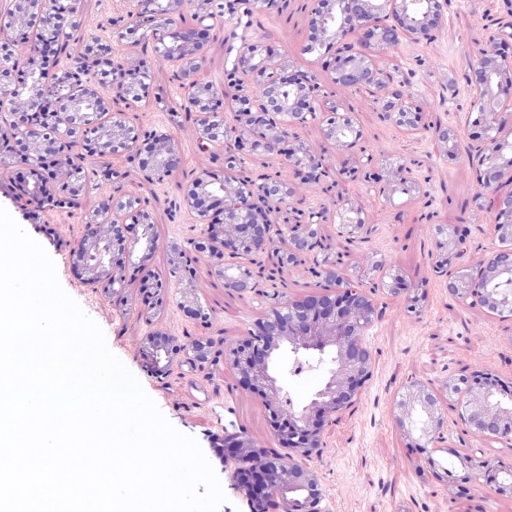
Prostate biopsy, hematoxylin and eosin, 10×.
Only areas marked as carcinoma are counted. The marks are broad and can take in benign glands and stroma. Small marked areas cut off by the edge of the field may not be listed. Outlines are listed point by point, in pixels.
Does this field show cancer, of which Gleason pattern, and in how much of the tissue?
Yes: adenocarcinoma of the prostate, Gleason patterns 4 and 3.
Pattern 4 in about 45% and pattern 3 in about 10% of the tissue.
Pattern 4:
0,0 0,201 50,246 70,288 117,302 136,339 173,310 208,319 184,250 159,233 145,203 105,183 77,151 82,134 109,114 172,135 196,169 220,165 277,226 285,260 316,246 321,205 297,204 326,187 322,165 250,93 220,100 202,68 206,29 175,14 132,17 111,0
511,0 488,10 441,0 447,26 429,48 371,16 323,63 330,79 365,85 376,95 376,119 390,141 371,160 364,186 409,226 400,242 421,244 427,279 413,283 380,248 365,248 355,261 355,278 367,291 428,319 460,309 477,285 467,263 473,213 487,194 511,184
Pattern 3:
511,185 498,203 495,234 473,261 479,281 465,311 476,337 476,359 451,415 438,411 421,369 402,376 391,392 391,420 400,441 434,466 445,498 440,511 503,511 511,505 505,447 511,434